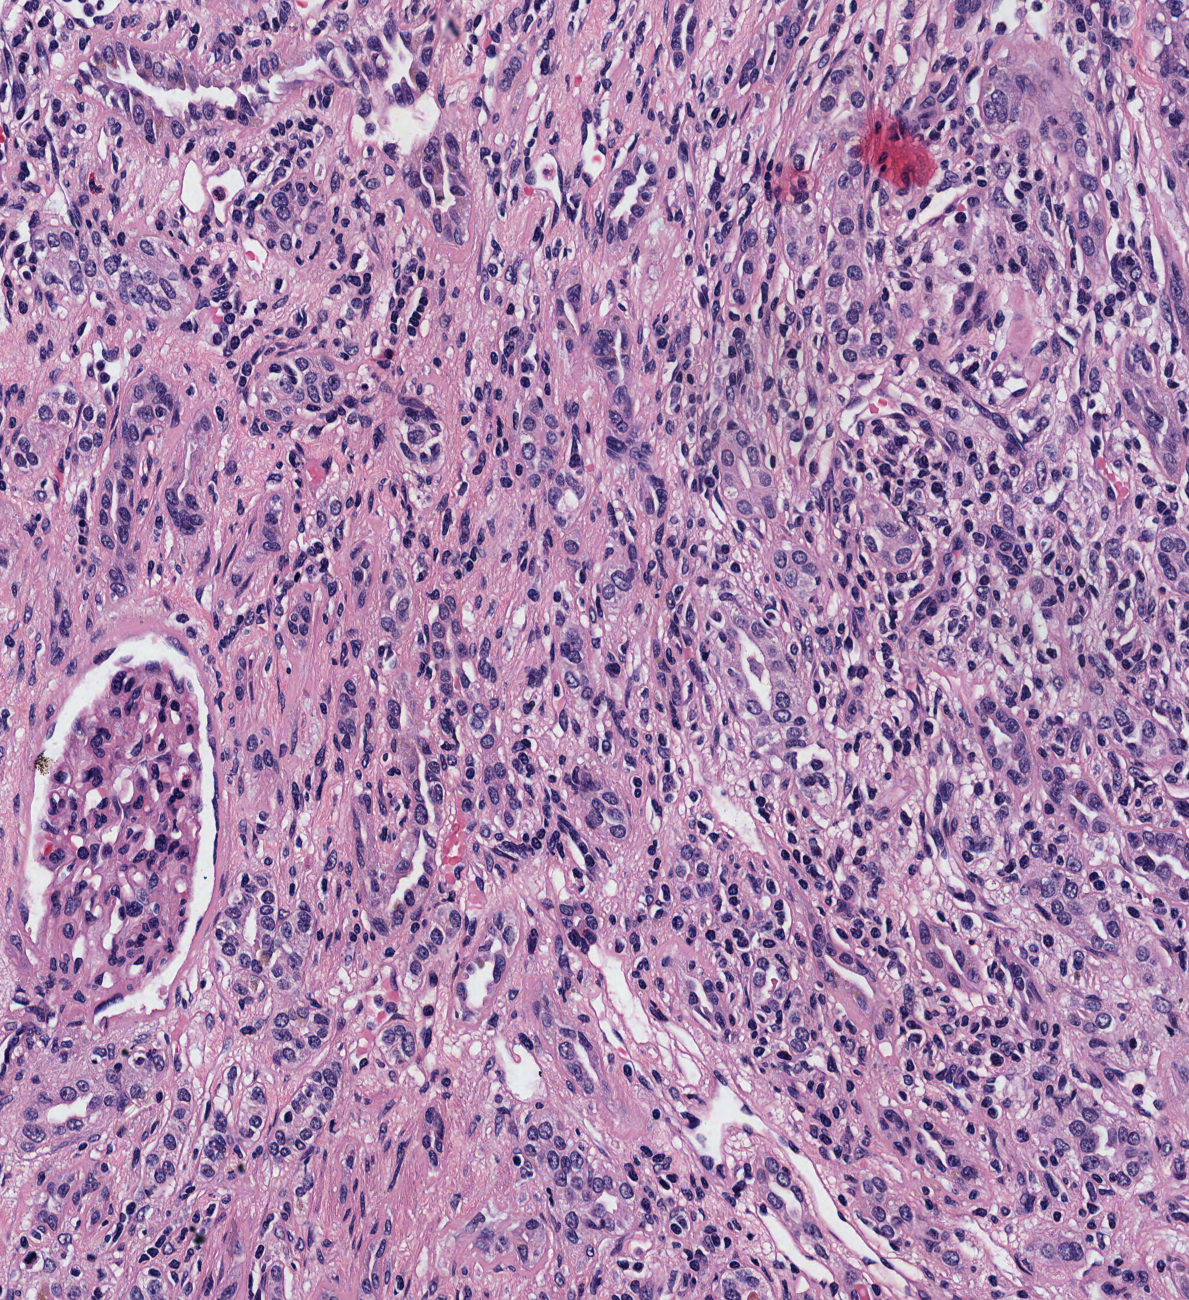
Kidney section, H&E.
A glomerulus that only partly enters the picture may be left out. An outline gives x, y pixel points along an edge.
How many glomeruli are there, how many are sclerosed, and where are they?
One normal glomerulus.
Normal:
- (158, 624) (110, 637) (73, 662) (43, 699) (3, 879) (5, 930) (21, 974) (52, 1010) (97, 1036) (143, 1031) (178, 999) (220, 893) (225, 751) (211, 667)